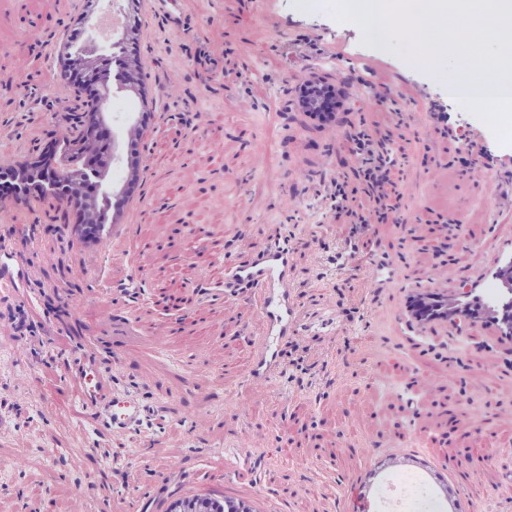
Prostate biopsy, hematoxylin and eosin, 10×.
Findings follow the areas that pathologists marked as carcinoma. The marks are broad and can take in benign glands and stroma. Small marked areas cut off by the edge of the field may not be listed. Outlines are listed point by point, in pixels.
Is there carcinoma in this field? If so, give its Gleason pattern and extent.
Yes: prostatic adenocarcinoma, Gleason patterns 3 and 4.
Pattern 3 in under 5% and pattern 4 in under 5% of the tissue.
Pattern 3:
(352, 500) (352, 511) (373, 511) (374, 504) (395, 504) (399, 507) (403, 501) (398, 496) (392, 470) (413, 468) (424, 473) (437, 488) (446, 504) (446, 511) (465, 511) (455, 486) (439, 467) (415, 454) (402, 451) (373, 462) (360, 476)
Pattern 4:
(163, 511) (274, 511) (257, 500) (239, 494) (208, 490) (185, 494) (167, 505)